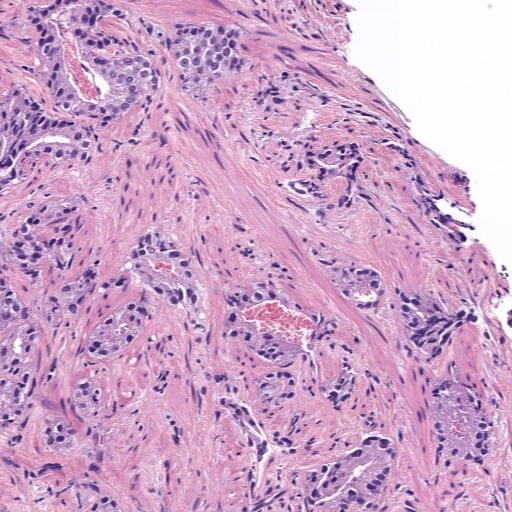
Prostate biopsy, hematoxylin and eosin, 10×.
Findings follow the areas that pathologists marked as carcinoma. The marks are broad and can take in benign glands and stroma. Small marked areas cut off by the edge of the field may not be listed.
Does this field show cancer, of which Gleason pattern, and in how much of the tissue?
Yes: prostatic adenocarcinoma, Gleason patterns 4 and 3.
Pattern 4 in about 30% and pattern 3 in under 5% of the tissue.
No cribriform glands.